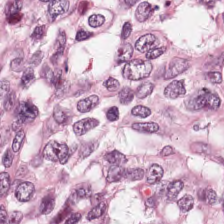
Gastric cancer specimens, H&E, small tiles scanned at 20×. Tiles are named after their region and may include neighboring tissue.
Tumor epithelium.
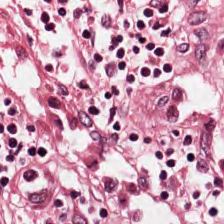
Lymphocyte aggregate.
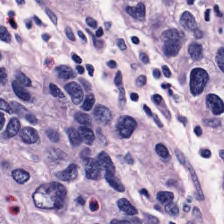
Tumor epithelium.
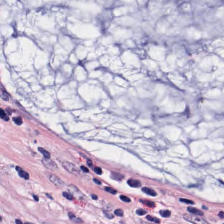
Mucus.